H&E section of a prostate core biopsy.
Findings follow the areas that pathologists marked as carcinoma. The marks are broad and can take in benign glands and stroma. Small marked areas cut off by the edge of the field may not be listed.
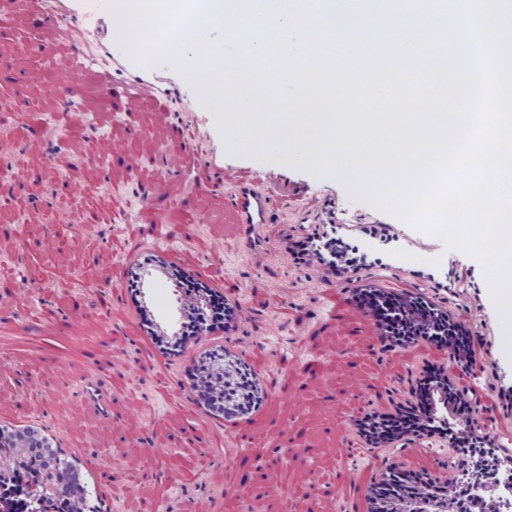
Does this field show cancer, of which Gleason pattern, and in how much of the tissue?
Yes: adenocarcinoma of the prostate, Gleason pattern 3.
Pattern 3 in about 10% of the tissue.